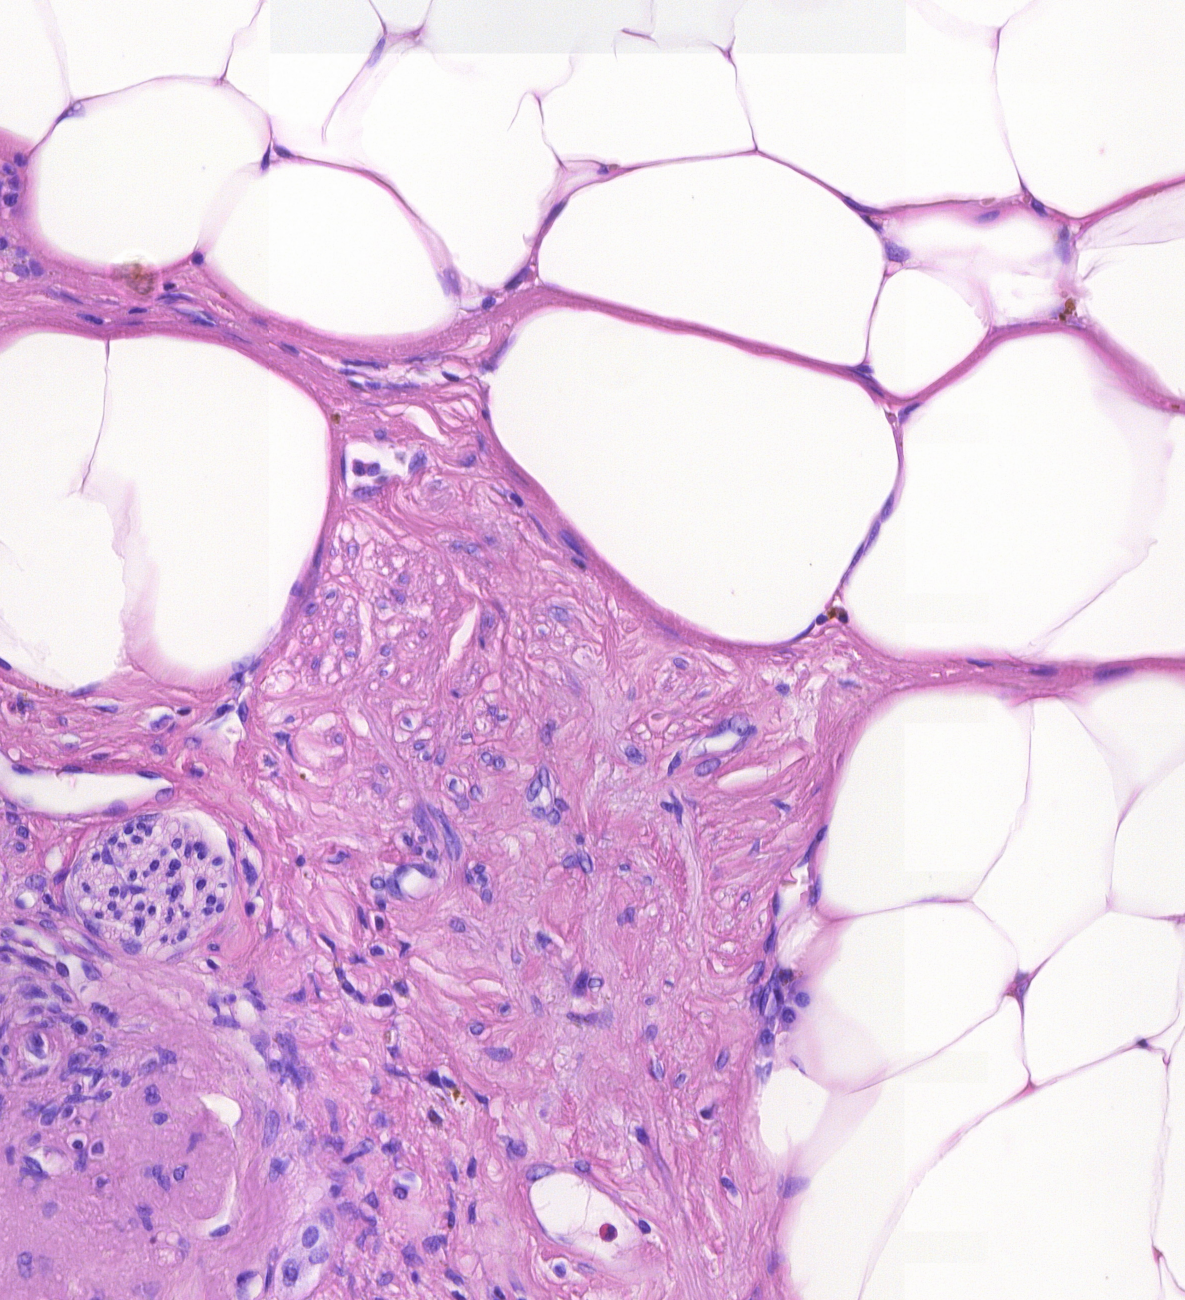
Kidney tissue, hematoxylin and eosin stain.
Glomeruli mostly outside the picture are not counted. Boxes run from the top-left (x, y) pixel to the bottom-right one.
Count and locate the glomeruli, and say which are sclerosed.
One sclerotic glomerulus.
Sclerotic:
- (0, 1034) to (274, 1299) (cut by the edge)